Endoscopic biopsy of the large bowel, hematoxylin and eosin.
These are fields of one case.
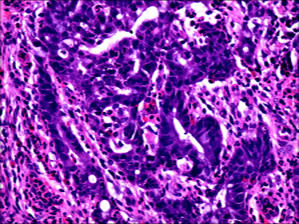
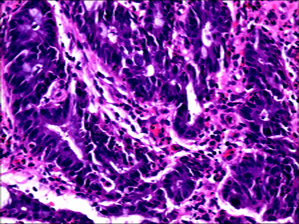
Impression: adenocarcinoma.